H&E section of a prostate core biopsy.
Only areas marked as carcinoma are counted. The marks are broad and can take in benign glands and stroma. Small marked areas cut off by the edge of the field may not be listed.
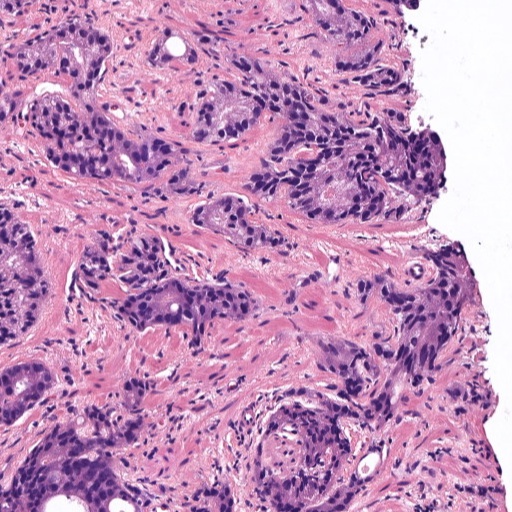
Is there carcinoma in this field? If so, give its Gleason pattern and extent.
Yes: adenocarcinoma, Gleason pattern 4.
Pattern 4 in nearly all of the tissue.
Cribriform glands are present.